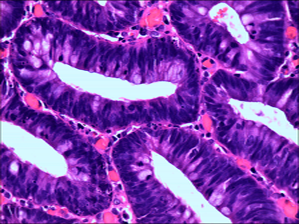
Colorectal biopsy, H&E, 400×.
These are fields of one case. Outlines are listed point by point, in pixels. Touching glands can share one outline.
Glands in the picture above:
25,0 0,0 0,38 15,28 24,17
0,64 0,120 42,138 65,158 68,166 63,176 55,178 28,161 22,162 12,148 0,144 0,184 15,196 31,196 44,205 64,206 77,215 106,208 111,200 111,184 102,156 62,120 31,109 8,85
0,206 0,223 72,223 70,220 50,215 39,209 18,207 9,203
11,39 11,71 18,81 32,85 55,110 109,132 162,118 182,124 198,116 198,62 170,36 136,49 39,17
43,0 70,21 104,33 125,29 139,6 138,0 107,0 104,6 96,0
113,146 112,157 133,210 132,223 193,221 194,212 154,176 149,157 152,151 177,167 232,223 279,223 271,191 215,149 210,140 184,130 141,127
173,0 170,21 179,35 225,66 206,86 215,136 298,202 298,146 242,119 228,103 235,98 277,107 298,128 298,77 276,74 287,55 282,0
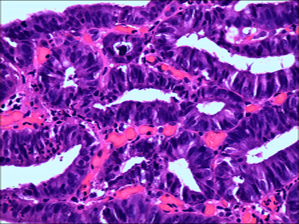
Glands in the picture above:
171,0 150,0 146,5 119,7 109,3 75,5 61,13 37,12 25,20 0,25 0,104 15,91 16,78 13,71 32,62 34,47 41,39 48,38 52,31 79,31 119,23 150,21
0,135 0,165 37,165 81,145 79,154 57,177 37,186 25,183 0,190 0,223 230,223 193,212 166,213 136,197 79,210 66,199 80,185 94,149 94,139 85,127 55,125
41,72 52,104 62,108 75,102 81,118 100,125 121,120 151,126 178,122 204,131 224,129 242,115 243,103 236,94 216,87 194,92 182,80 132,64 125,72 112,68 108,83 100,87 100,56 79,41 54,46
104,37 103,44 107,56 114,62 128,62 138,58 143,41 142,37 113,33
212,150 183,130 170,139 159,135 127,143 106,160 105,185 116,189 145,182 190,204 211,197
152,35 160,61 265,101 298,88 298,35 276,35 244,45 224,37 224,27 232,24 264,31 298,24 298,0 249,4 240,11 233,8 238,0 183,6
298,94 280,106 255,111 225,138 215,164 218,194 227,201 256,202 298,173 298,140 259,163 245,161 249,150 298,125
298,180 287,191 284,203 286,214 292,223 298,223
The findings are those of high-grade intraepithelial neoplasia.